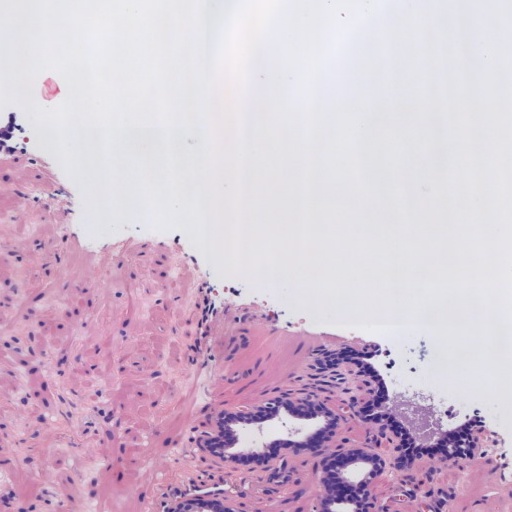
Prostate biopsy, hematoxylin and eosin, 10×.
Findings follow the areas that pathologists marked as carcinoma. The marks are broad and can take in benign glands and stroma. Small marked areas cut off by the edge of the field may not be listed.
No carcinoma. Benign prostate.